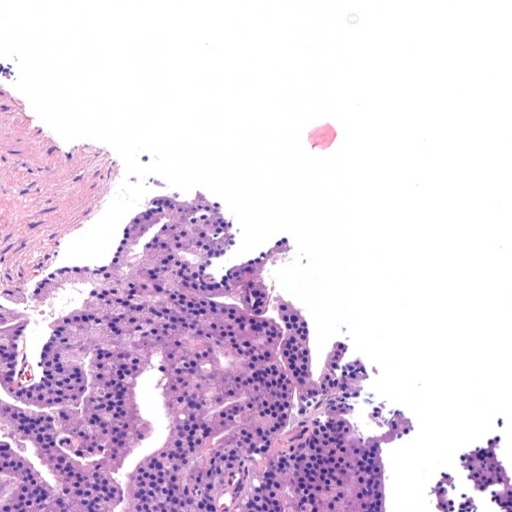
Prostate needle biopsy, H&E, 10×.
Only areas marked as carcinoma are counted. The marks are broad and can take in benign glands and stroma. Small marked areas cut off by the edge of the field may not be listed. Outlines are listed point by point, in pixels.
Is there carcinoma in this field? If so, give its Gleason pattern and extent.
Yes: adenocarcinoma, Gleason pattern 4.
Pattern 4 in about 75% of the tissue.
Cribriform pattern: absent.
Pattern 4:
(0, 304) (0, 511) (384, 511) (372, 434) (302, 404) (275, 327) (217, 300) (225, 232) (202, 204) (148, 204) (109, 260)